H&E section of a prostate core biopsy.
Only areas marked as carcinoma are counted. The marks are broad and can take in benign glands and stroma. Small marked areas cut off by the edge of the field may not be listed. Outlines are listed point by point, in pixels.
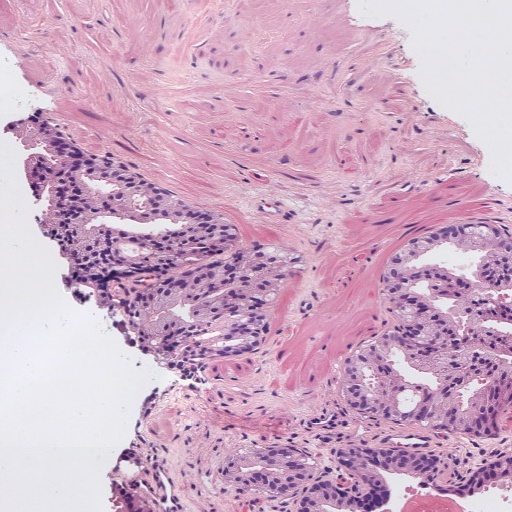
Adenocarcinoma, Gleason pattern 4 in about 30% of the tissue.
There is a cribriform component.
Pattern 4:
22,119 18,133 42,231 73,278 113,309 140,346 168,359 272,351 267,313 312,275 306,248 250,243 228,212 164,193 146,172 75,143 42,113
511,221 449,218 388,252 383,321 330,365 350,406 385,425 427,422 461,441 497,435 511,407